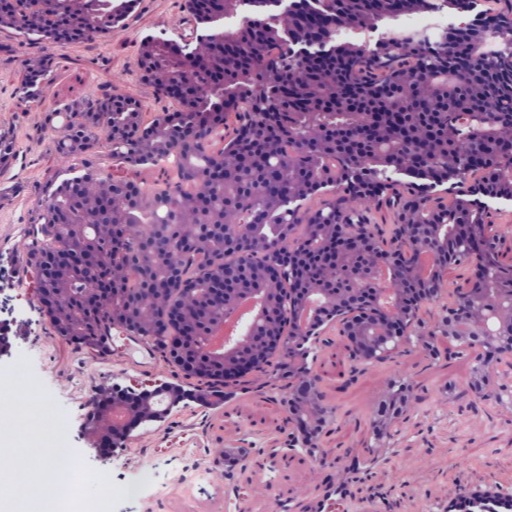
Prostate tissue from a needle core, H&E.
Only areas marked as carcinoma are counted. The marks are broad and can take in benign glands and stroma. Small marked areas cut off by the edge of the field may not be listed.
Adenocarcinoma, Gleason pattern 4 in about 80% of the tissue.